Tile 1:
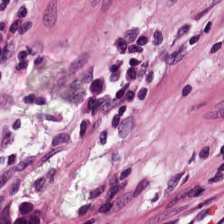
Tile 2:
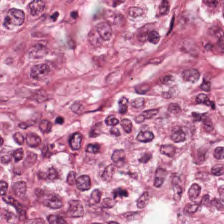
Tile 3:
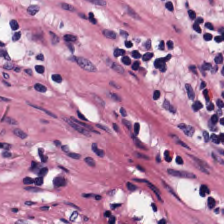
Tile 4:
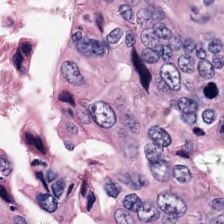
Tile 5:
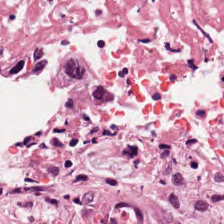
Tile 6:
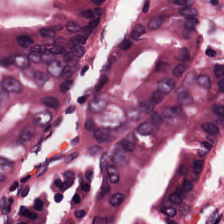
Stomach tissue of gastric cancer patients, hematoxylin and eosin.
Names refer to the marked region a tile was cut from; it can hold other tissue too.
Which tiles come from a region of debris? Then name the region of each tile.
Tile 5.
Tile 1: stroma.
Tile 2: tumor epithelium.
Tile 3: stroma.
Tile 4: tumor epithelium.
Tile 5: debris.
Tile 6: tumor epithelium.